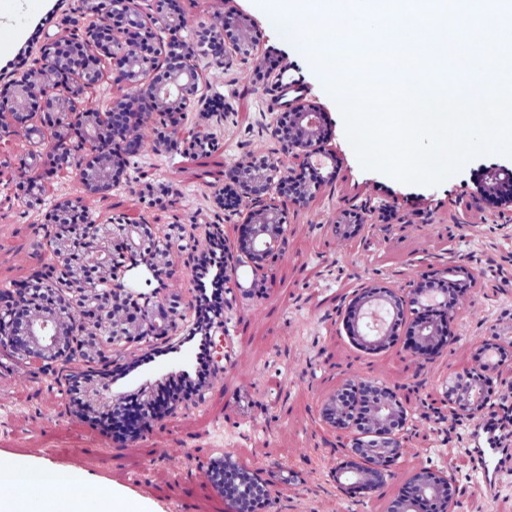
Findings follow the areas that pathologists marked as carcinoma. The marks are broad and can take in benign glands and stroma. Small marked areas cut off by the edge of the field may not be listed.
H&E section of a prostate core biopsy.
Prostatic adenocarcinoma, Gleason pattern 3 in about 40% and pattern 4 in about 5% of the tissue.